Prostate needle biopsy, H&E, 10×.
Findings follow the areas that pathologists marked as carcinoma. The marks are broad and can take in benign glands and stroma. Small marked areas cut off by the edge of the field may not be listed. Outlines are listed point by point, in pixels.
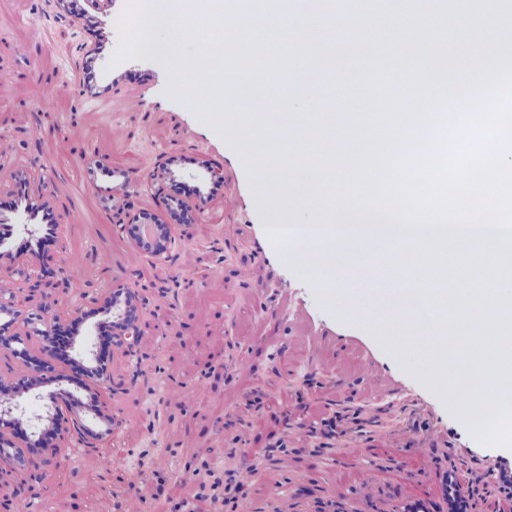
No carcinoma. Benign prostate.